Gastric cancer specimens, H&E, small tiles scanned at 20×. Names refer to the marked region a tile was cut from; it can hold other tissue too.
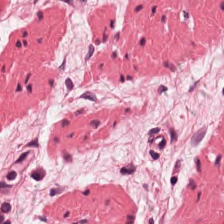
Muscle.
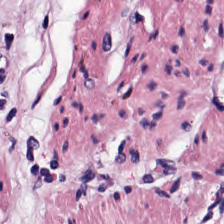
Muscle.
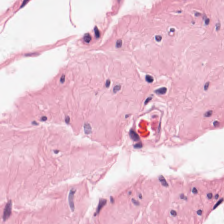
Muscle.
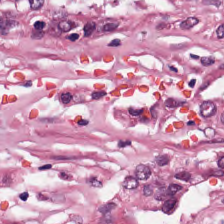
Stroma.